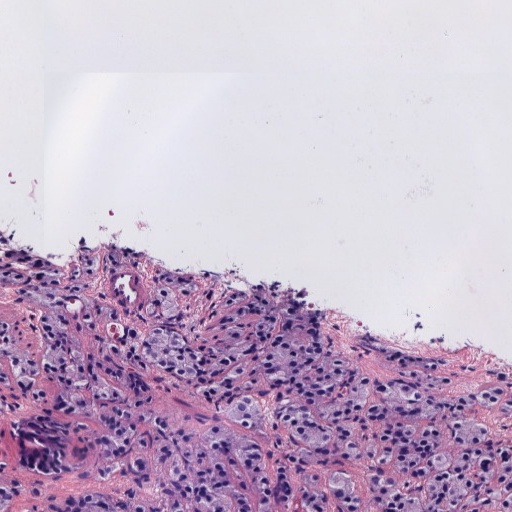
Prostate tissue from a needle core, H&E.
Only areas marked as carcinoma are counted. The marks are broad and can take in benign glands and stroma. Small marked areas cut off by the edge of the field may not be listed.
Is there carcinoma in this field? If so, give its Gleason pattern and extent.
Yes: adenocarcinoma of the prostate, Gleason pattern 5.
Pattern 5 in nearly all of the tissue.